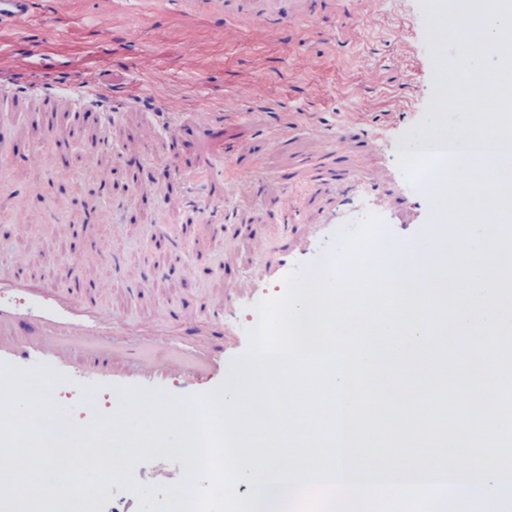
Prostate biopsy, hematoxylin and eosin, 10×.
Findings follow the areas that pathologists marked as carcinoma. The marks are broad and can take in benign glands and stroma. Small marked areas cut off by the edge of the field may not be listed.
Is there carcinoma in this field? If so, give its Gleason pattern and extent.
Benign prostatic tissue; no carcinoma.